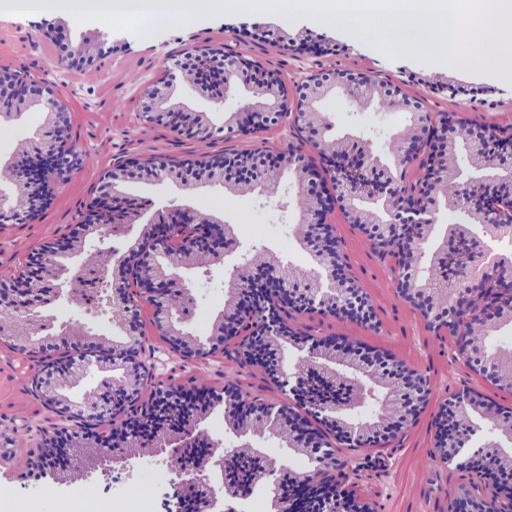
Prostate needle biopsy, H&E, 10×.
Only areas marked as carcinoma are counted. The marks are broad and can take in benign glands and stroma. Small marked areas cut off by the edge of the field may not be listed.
Benign prostatic tissue; no carcinoma.